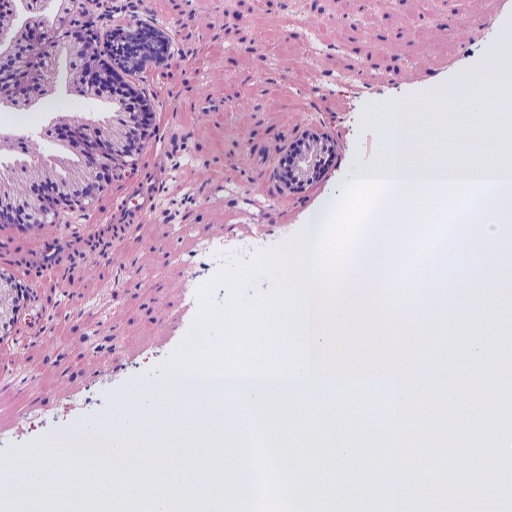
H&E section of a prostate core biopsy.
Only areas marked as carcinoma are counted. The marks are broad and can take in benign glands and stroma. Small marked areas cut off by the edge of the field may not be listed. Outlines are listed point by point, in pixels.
No carcinoma. Benign prostate.